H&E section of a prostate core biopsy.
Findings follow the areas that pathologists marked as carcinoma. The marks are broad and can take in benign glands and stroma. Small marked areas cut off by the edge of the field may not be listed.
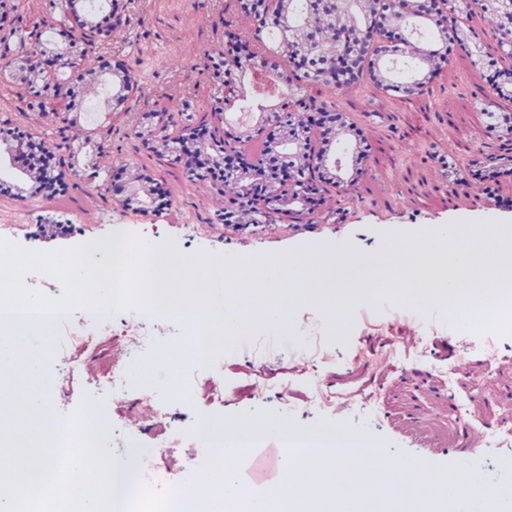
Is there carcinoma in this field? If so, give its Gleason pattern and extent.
Yes: adenocarcinoma of the prostate, Gleason pattern 4.
Pattern 4 in about 70% of the tissue.